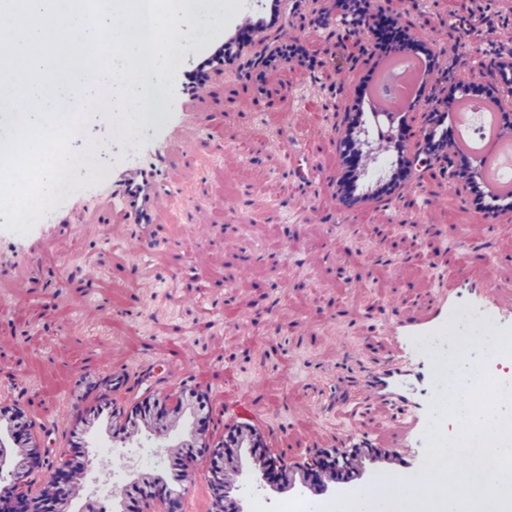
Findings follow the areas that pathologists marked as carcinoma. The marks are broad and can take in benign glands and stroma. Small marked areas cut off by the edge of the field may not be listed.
Prostate biopsy, hematoxylin and eosin, 10×.
Benign prostatic tissue; no carcinoma.